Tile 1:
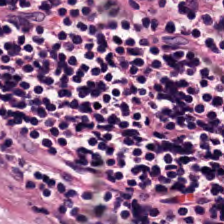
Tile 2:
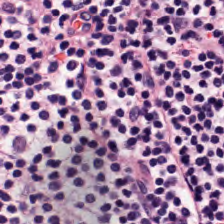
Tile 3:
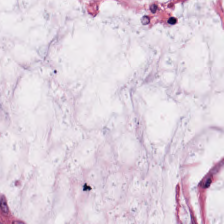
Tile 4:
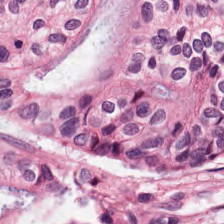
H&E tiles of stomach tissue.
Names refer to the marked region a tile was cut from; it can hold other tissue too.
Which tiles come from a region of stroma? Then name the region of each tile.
None of them.
Tile 1: lymphocyte aggregate.
Tile 2: lymphocyte aggregate.
Tile 3: mucus.
Tile 4: tumor epithelium.